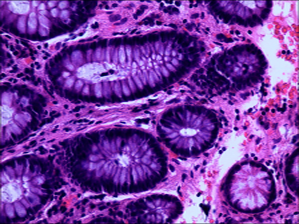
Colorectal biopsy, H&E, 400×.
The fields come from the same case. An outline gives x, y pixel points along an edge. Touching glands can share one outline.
Glands in the picture above:
0,27 25,39 44,41 94,15 97,0 0,0
42,95 20,84 0,86 0,148 18,141 37,127 45,105
50,156 22,155 0,162 0,223 24,220 63,184
195,37 173,30 66,46 47,60 45,73 68,99 129,101 180,79 199,61
60,142 71,182 85,191 113,195 140,192 156,185 166,173 157,141 136,129 108,128
179,200 169,194 154,194 130,202 127,207 137,223 170,223 182,211
168,109 158,120 157,133 169,149 184,157 195,157 213,145 218,121 210,109 192,105
263,53 252,44 234,45 225,53 213,55 191,80 200,87 199,94 209,97 253,86 262,81 267,66
205,0 207,8 228,24 261,24 271,8 271,0
234,164 227,173 225,194 229,203 242,212 262,211 275,198 272,175 261,163 249,161
296,149 286,160 285,177 290,189 298,196 298,149
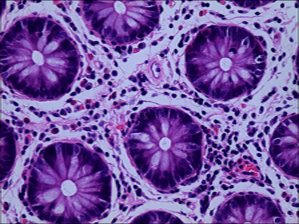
Glands in the picture above:
17,21 0,41 0,74 29,97 62,94 77,69 69,36 45,17
0,120 0,179 8,177 14,160 16,133
55,142 39,153 27,188 32,209 52,223 85,223 109,207 107,167 81,144
84,0 85,17 96,31 110,40 130,41 145,35 158,24 159,13 154,0
145,108 127,145 141,173 160,187 171,186 200,165 201,132 180,110
131,223 182,223 174,215 161,211 153,211 136,216
200,31 186,48 187,71 193,84 223,100 251,91 264,68 255,38 242,27 209,26
214,223 284,223 279,205 268,197 251,194 234,197 218,207
298,114 278,125 270,144 273,161 287,174 298,176
The tissue shows benign colorectal glands without dysplasia.